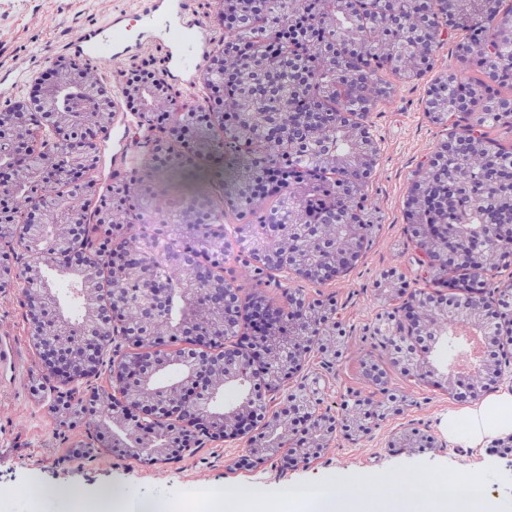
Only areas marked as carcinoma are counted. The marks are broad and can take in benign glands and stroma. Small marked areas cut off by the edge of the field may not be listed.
Prostate tissue from a needle core, H&E.
Adenocarcinoma, Gleason pattern 4 in nearly all of the tissue.
No cribriform glands.